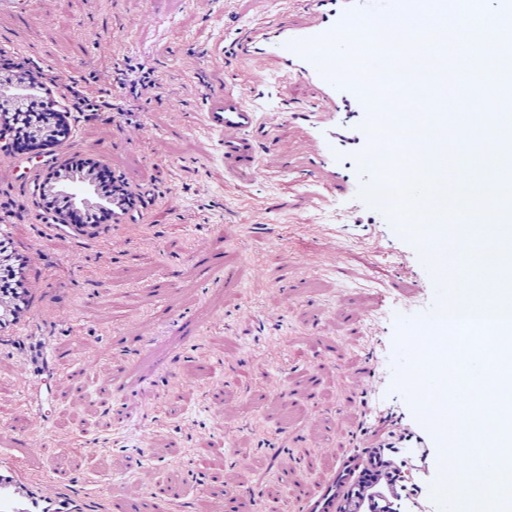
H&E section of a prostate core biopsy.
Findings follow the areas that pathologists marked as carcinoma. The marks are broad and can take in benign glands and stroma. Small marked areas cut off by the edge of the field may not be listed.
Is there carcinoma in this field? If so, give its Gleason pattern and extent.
Benign prostatic tissue; no carcinoma.